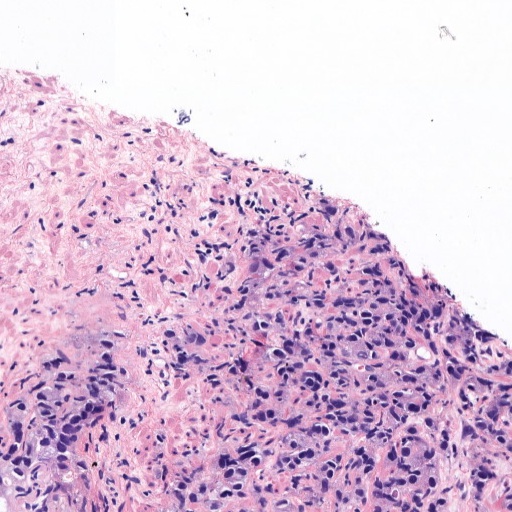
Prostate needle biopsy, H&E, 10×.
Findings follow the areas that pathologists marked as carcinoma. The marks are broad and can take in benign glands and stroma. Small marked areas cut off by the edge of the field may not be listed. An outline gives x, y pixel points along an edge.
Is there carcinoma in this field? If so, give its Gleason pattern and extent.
Yes: adenocarcinoma of the prostate, Gleason pattern 5.
Pattern 5 in about 50% of the tissue.
Pattern 5:
(511, 370) (413, 294) (348, 203) (261, 218) (224, 290) (148, 333) (154, 391) (199, 425) (174, 448) (151, 431) (125, 511) (511, 511)